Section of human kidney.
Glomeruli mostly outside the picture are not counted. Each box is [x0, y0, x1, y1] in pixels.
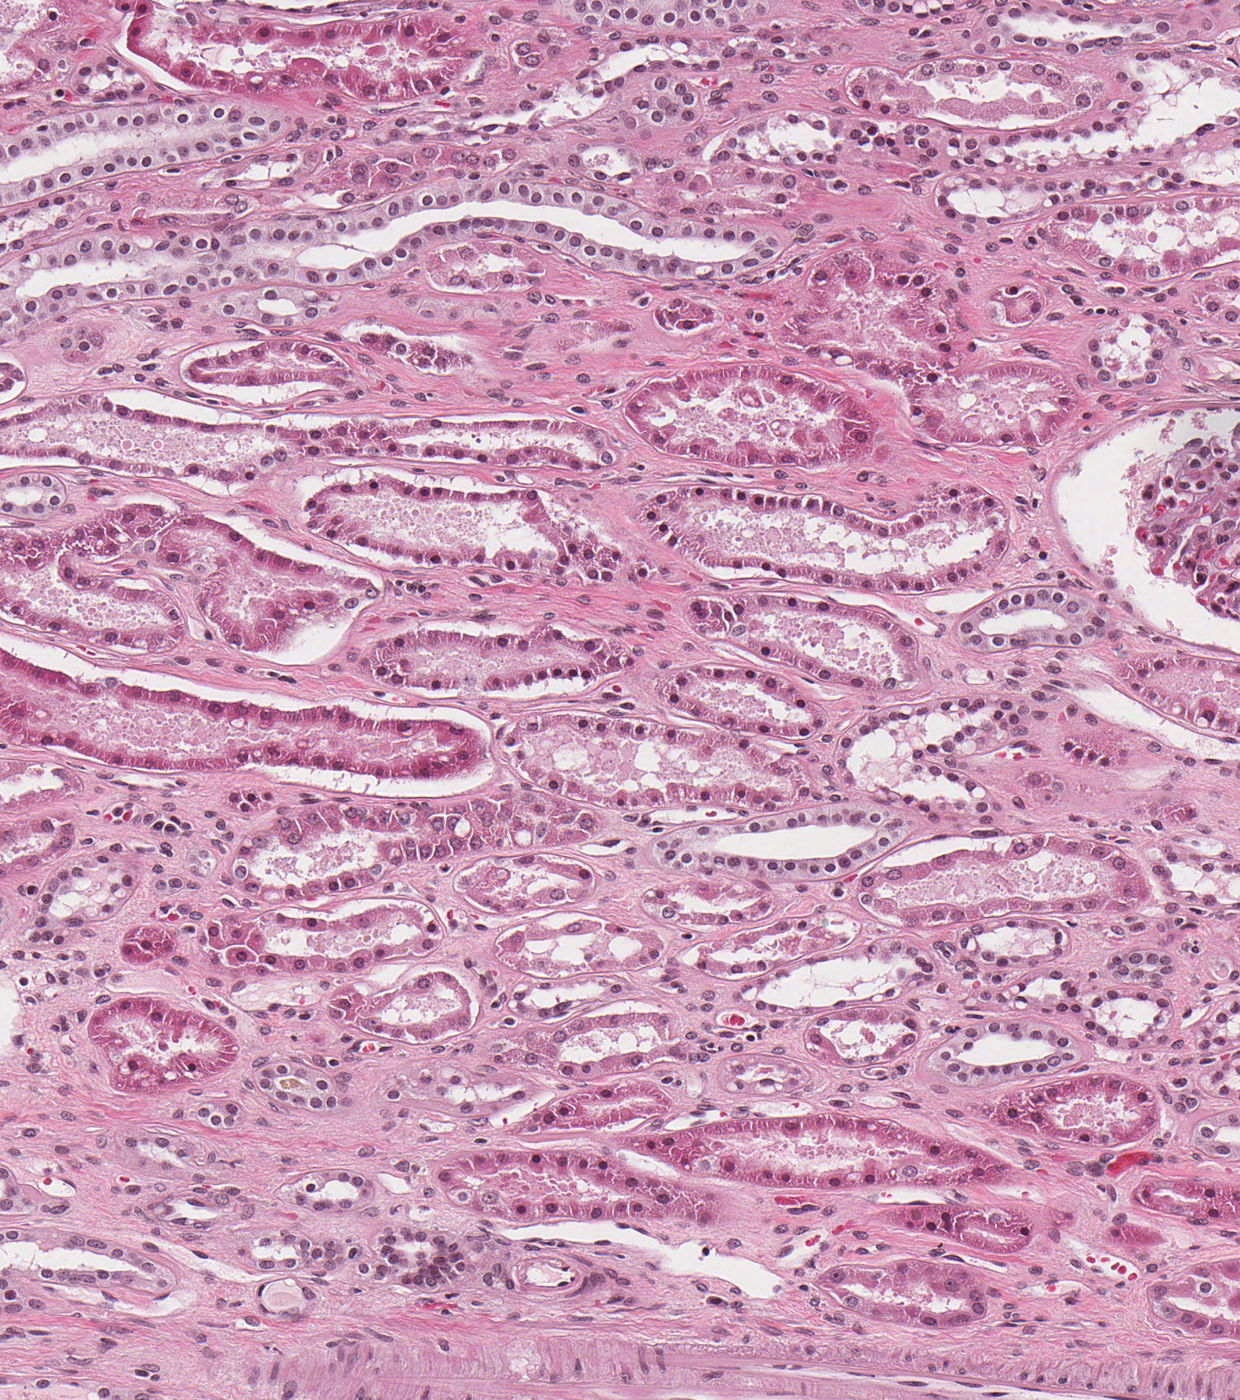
One normal glomerulus.
Normal:
- [1045, 387, 1239, 659] (cut by the edge)